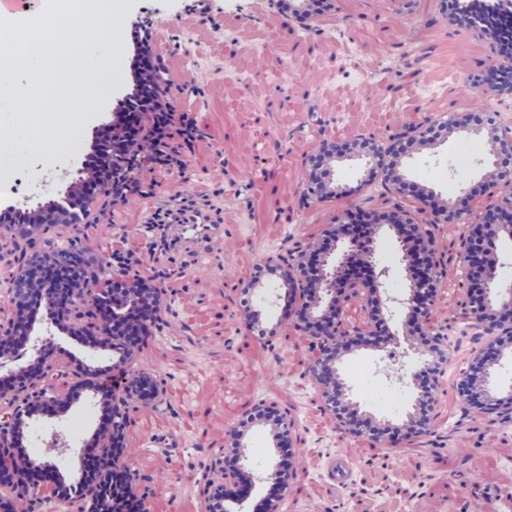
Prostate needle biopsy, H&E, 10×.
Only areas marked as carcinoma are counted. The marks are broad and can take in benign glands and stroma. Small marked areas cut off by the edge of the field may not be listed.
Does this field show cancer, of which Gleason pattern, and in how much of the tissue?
Benign prostatic tissue; no carcinoma.